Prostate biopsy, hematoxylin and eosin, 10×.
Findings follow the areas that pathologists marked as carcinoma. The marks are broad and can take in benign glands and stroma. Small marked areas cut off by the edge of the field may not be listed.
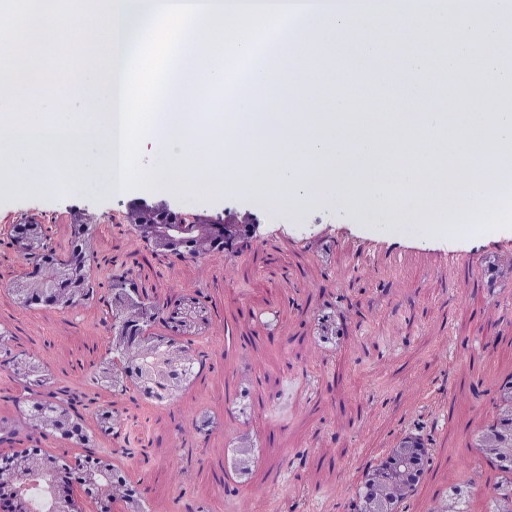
Adenocarcinoma of the prostate, Gleason pattern 4 in about 50% of the tissue.